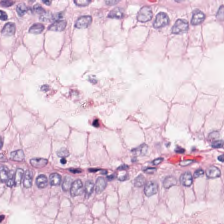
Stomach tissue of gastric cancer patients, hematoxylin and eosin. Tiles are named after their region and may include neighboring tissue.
Region of normal mucosa.